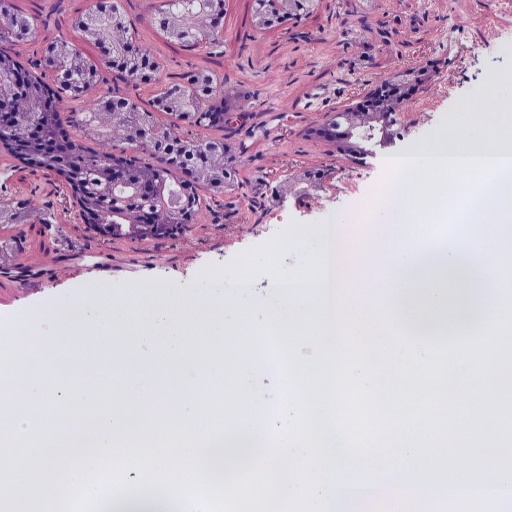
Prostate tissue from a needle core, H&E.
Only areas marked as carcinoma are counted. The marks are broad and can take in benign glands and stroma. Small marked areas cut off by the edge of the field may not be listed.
Diagnosis: adenocarcinoma of the prostate
Gleason pattern 4: about 55% of the tissue
There is a cribriform component.